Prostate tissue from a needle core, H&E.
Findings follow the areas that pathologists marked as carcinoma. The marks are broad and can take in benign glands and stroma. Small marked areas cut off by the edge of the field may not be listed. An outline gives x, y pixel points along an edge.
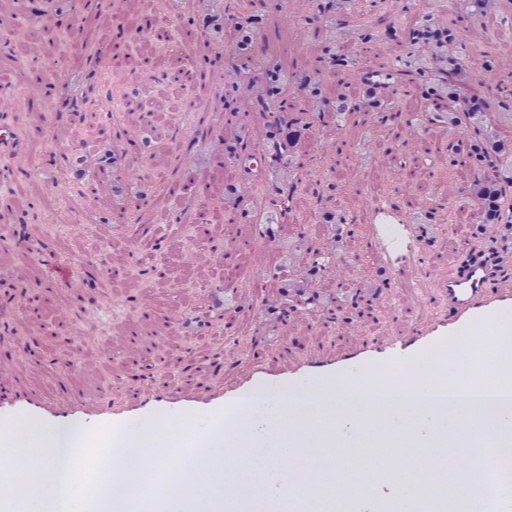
Diagnosis: adenocarcinoma of the prostate
Gleason pattern 5: about 50% of the tissue
Pattern 5:
(63, 72) (59, 93) (73, 115) (60, 150) (75, 159) (71, 186) (94, 199) (98, 233) (119, 224) (127, 201) (132, 211) (148, 209) (161, 152) (184, 153) (197, 186) (212, 176) (218, 205) (245, 222) (244, 254) (182, 325) (181, 339) (253, 315) (246, 357) (255, 362) (295, 320) (315, 332) (334, 328) (337, 311) (346, 324) (361, 321) (393, 290) (385, 256) (365, 235) (377, 209) (426, 245) (441, 244) (443, 223) (374, 171) (368, 114) (431, 148) (459, 187) (472, 221) (446, 276) (490, 272) (490, 293) (511, 290) (511, 0) (165, 0) (167, 10) (181, 8) (187, 38) (215, 45) (232, 70) (171, 132) (146, 125) (124, 135) (112, 124) (120, 85) (97, 66) (108, 35)